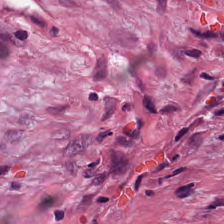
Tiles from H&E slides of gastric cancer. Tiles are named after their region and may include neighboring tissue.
Region of stroma.
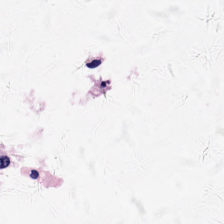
Region of mucin.